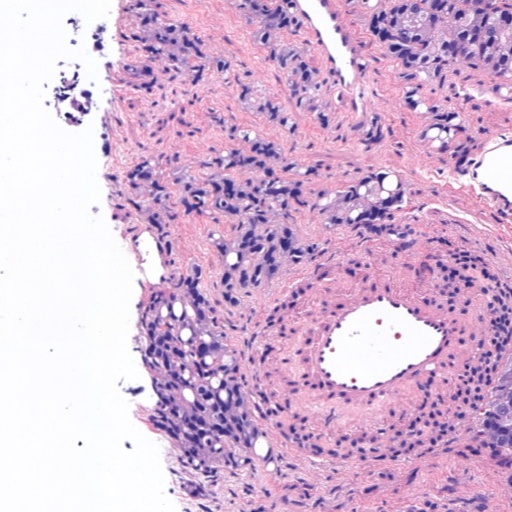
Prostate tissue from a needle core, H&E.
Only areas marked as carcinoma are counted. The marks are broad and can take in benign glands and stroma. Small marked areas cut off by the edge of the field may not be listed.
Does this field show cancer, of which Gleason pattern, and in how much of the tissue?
Yes: prostatic adenocarcinoma, Gleason pattern 4.
Pattern 4 in under 5% of the tissue.